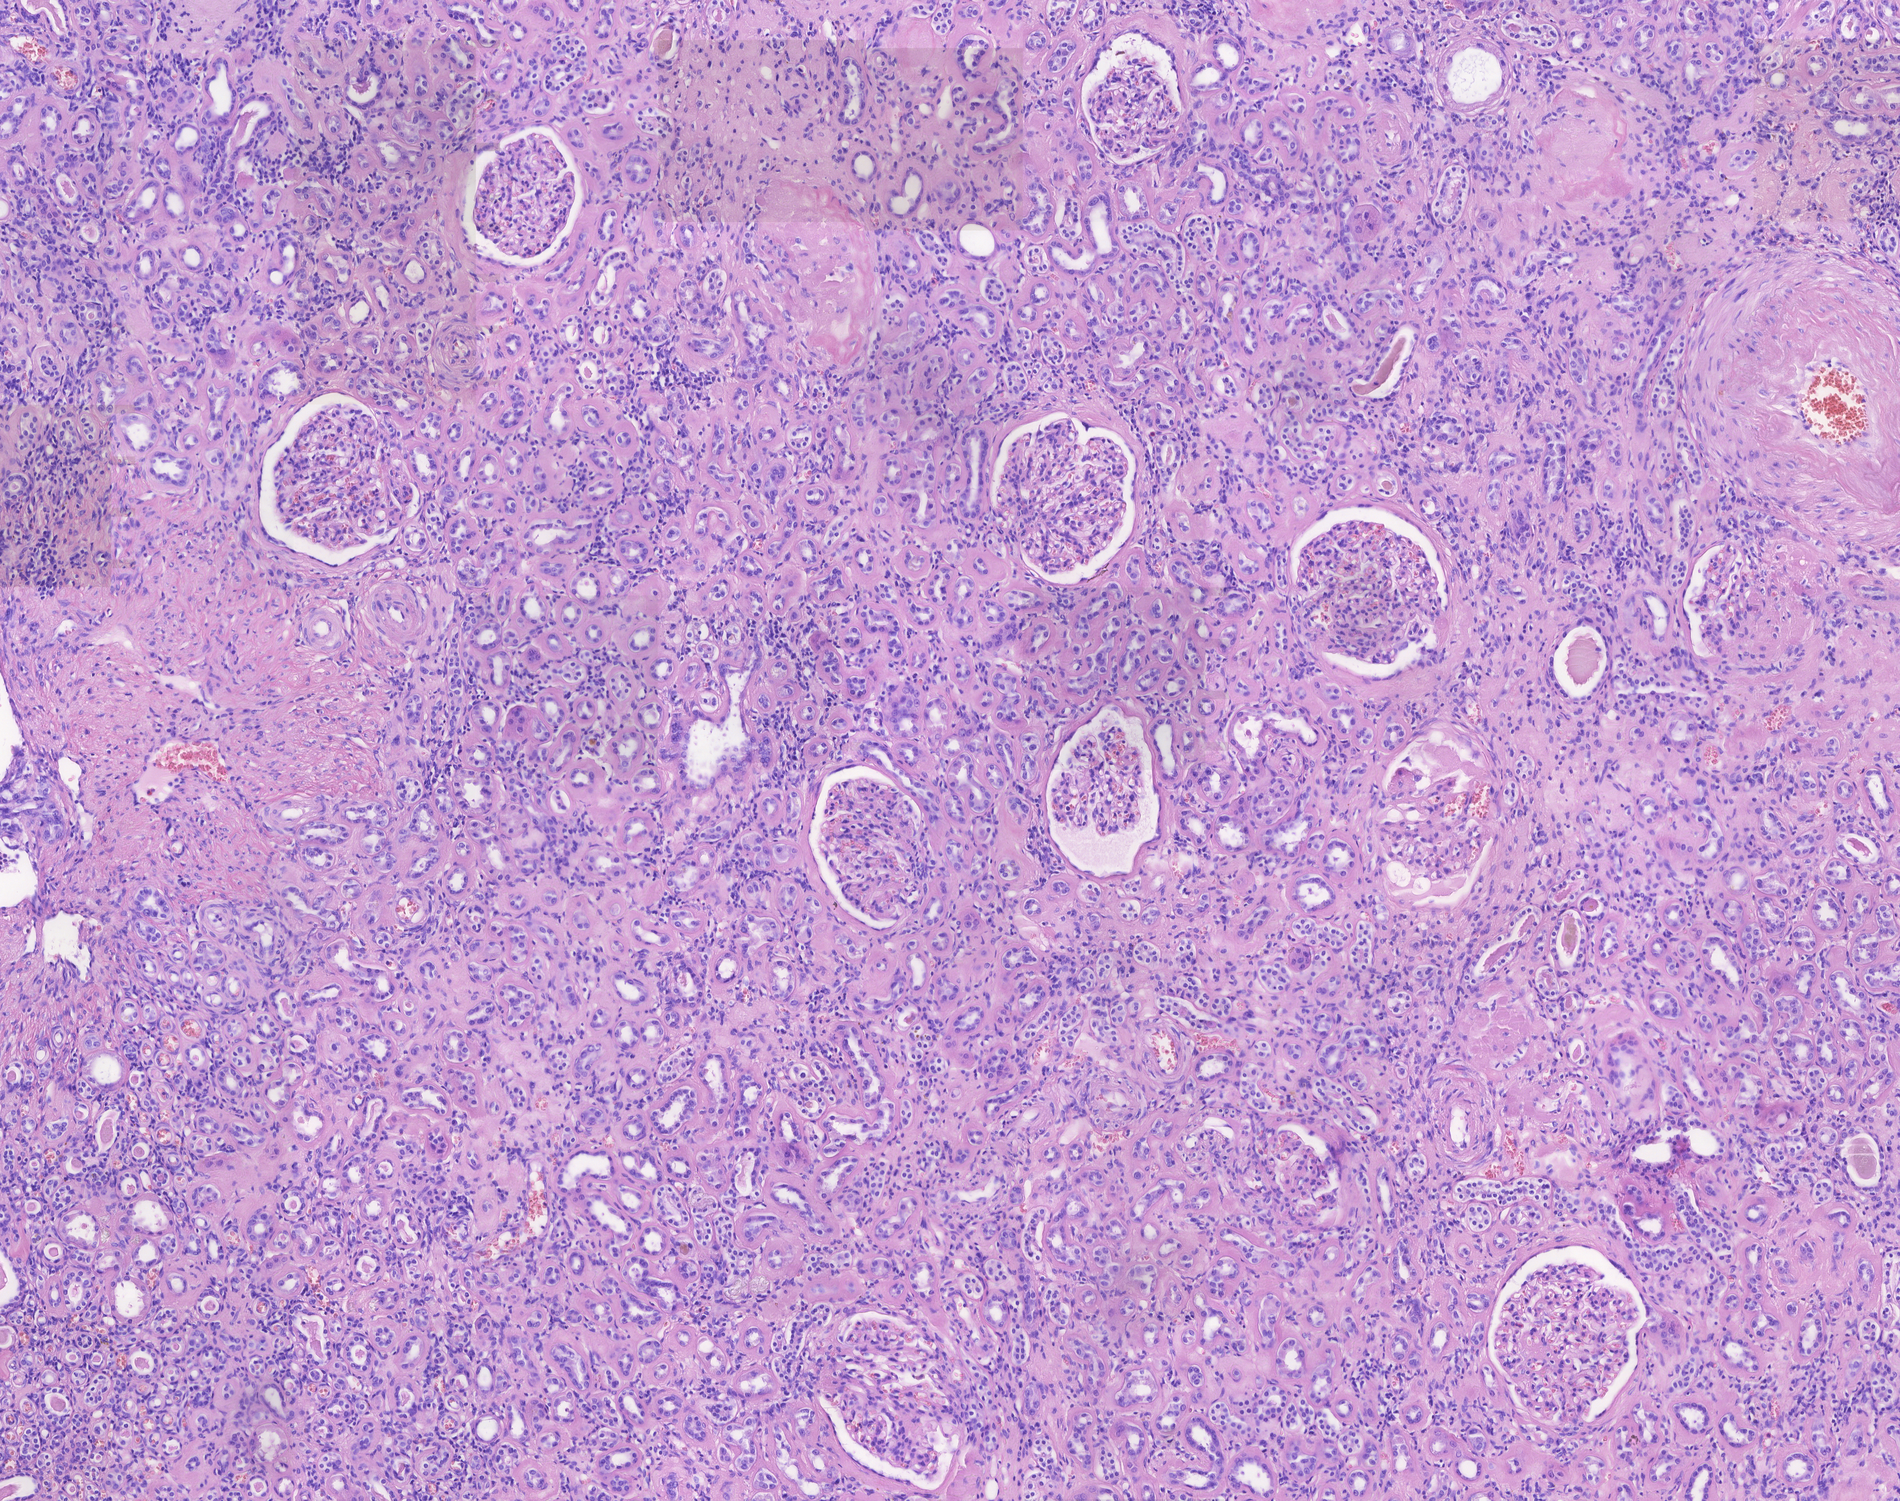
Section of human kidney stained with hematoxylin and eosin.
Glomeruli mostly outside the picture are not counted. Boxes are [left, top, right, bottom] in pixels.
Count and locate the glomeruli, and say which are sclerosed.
13 glomeruli: 11 normal and 2 sclerosed, so 15% are sclerosed.
Normal:
- [254, 392, 419, 571]
- [451, 120, 588, 274]
- [805, 762, 935, 932]
- [813, 1303, 973, 1489]
- [987, 404, 1147, 585]
- [1040, 696, 1164, 885]
- [1077, 26, 1188, 175]
- [1287, 497, 1454, 679]
- [1367, 714, 1503, 912]
- [1482, 1238, 1653, 1425]
- [1679, 540, 1836, 681]
Sclerosed:
- [756, 178, 879, 365]
- [1536, 83, 1645, 205]